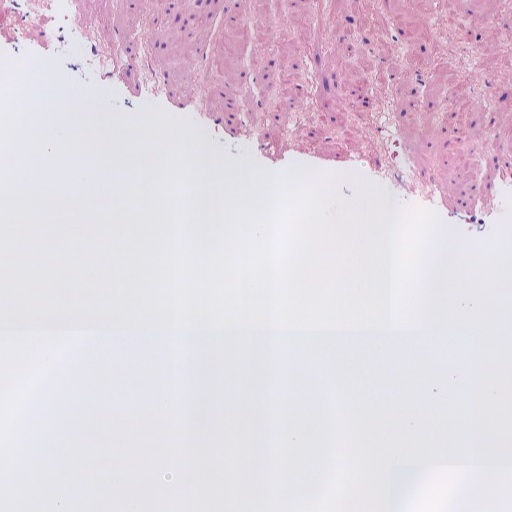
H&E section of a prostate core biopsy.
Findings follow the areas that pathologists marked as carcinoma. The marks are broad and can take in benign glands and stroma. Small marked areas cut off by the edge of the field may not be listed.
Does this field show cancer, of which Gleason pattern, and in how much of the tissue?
Benign prostatic tissue; no carcinoma.